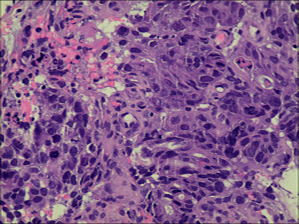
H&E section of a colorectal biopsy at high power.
Diagnosis: colorectal adenocarcinoma.